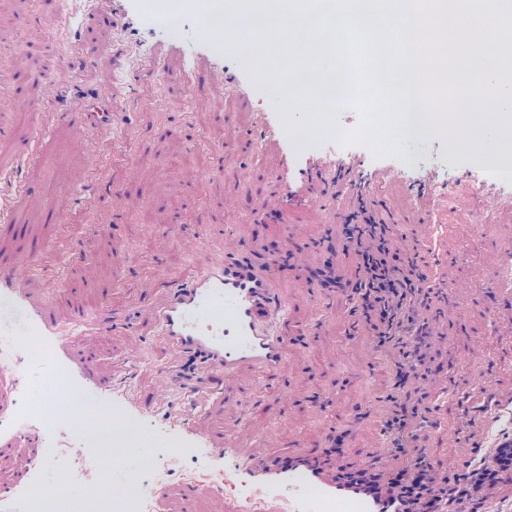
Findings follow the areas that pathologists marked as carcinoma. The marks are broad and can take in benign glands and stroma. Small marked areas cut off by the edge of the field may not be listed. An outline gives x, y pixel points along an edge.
H&E section of a prostate core biopsy.
No carcinoma. Benign prostate.